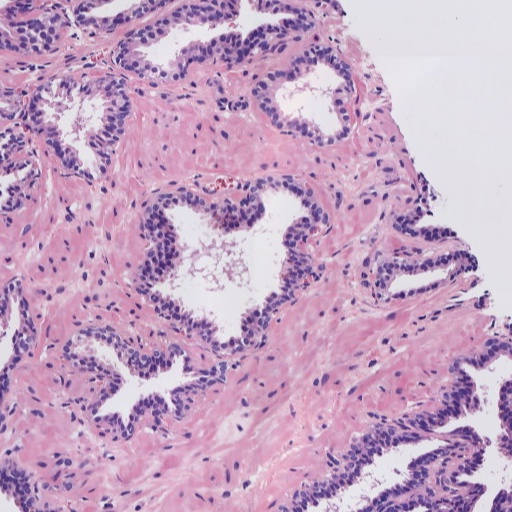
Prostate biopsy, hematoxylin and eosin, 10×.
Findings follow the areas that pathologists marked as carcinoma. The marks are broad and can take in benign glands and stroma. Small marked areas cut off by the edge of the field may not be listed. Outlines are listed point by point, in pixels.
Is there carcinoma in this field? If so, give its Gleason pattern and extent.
Benign prostatic tissue; no carcinoma.